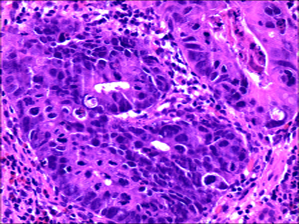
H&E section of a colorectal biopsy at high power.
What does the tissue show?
Colorectal adenocarcinoma.